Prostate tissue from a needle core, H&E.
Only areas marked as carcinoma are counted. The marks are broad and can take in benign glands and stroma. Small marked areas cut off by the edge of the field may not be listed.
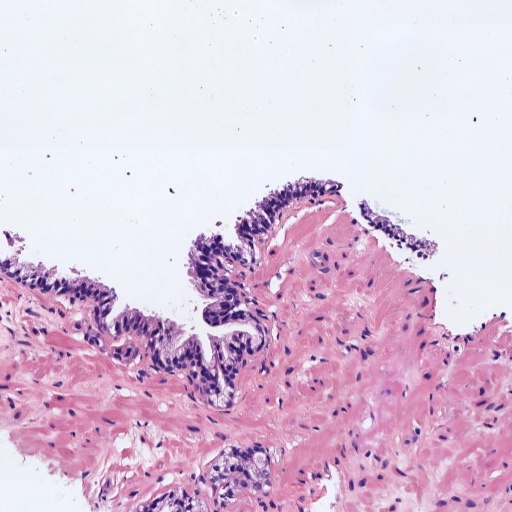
Benign prostatic tissue; no carcinoma.